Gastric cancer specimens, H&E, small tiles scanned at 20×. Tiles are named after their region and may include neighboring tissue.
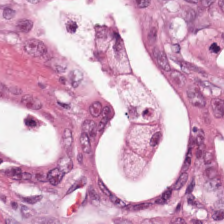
Tissue type: tumor epithelium.
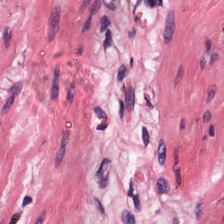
Tissue type: muscle.
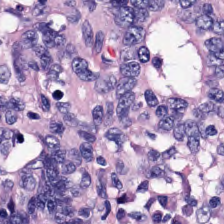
Tissue type: tumor epithelium.
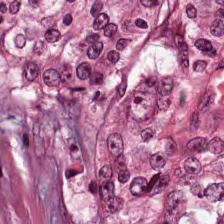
Tissue type: tumor epithelium.